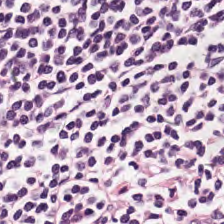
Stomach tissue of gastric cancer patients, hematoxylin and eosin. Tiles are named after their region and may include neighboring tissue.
Tissue type: lymphocyte aggregate.
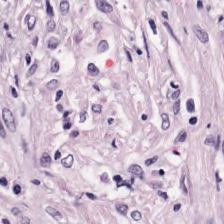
Tissue type: stroma.
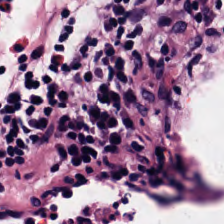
Tissue type: lymphocyte aggregate.
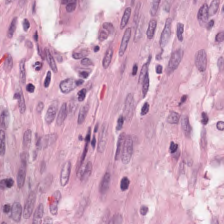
Tissue type: stroma.